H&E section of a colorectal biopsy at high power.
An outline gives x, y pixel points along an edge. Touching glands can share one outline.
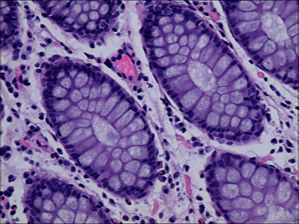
Findings: benign colorectal glands without dysplasia.
Glands:
22,202 28,223 112,223 102,202 80,187 46,174 28,178
36,0 43,15 76,37 83,34 92,39 112,27 120,0
52,56 41,65 43,106 71,161 120,196 143,196 156,177 157,150 142,108 98,67
151,2 140,30 143,48 184,118 217,137 256,139 264,105 233,51 195,11 175,0
206,159 201,175 216,213 227,223 298,223 298,185 286,173 256,157 214,151
219,0 230,31 254,63 271,76 298,85 298,0